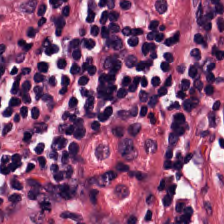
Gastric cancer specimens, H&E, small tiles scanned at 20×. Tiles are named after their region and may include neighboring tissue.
Region of lymphocyte aggregate.